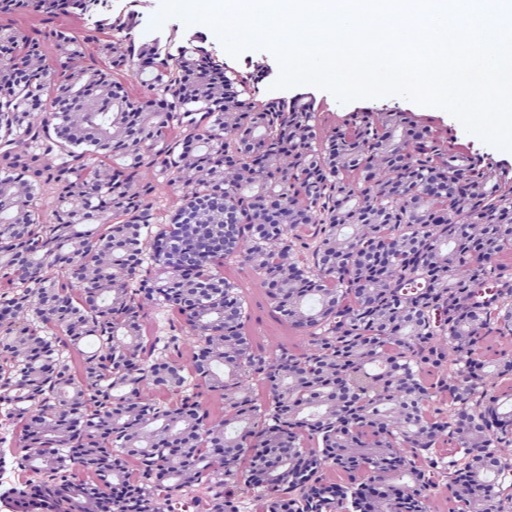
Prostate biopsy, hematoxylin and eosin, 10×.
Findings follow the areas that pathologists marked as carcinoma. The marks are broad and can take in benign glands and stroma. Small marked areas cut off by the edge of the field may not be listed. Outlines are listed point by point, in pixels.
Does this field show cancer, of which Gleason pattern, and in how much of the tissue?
Yes: adenocarcinoma of the prostate, Gleason pattern 4.
Pattern 4 in nearly all of the tissue.
Pattern 4:
0,15 0,511 511,511 511,156 397,100 263,95 196,30